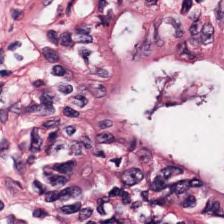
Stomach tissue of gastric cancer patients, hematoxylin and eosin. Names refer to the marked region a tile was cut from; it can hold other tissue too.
Tissue class: tumor epithelium.
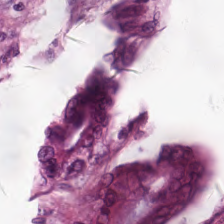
Tissue class: tumor epithelium.
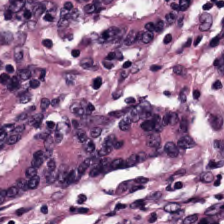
Tissue class: tumor epithelium.
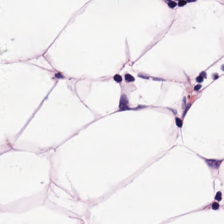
Tissue class: adipose tissue.
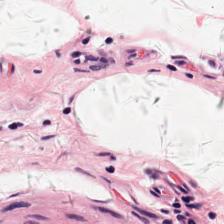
Tissue class: adipose tissue.
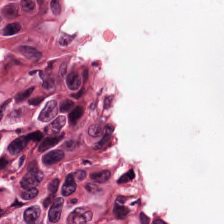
Tissue class: tumor epithelium.